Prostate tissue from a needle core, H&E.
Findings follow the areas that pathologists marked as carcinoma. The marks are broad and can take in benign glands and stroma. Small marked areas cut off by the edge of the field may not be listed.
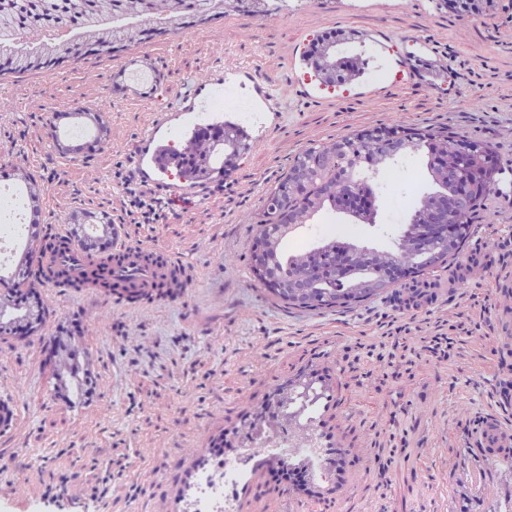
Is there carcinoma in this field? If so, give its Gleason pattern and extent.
Yes: adenocarcinoma, Gleason patterns 3 and 4.
Pattern 3 in about 20% and pattern 4 in about 15% of the tissue.